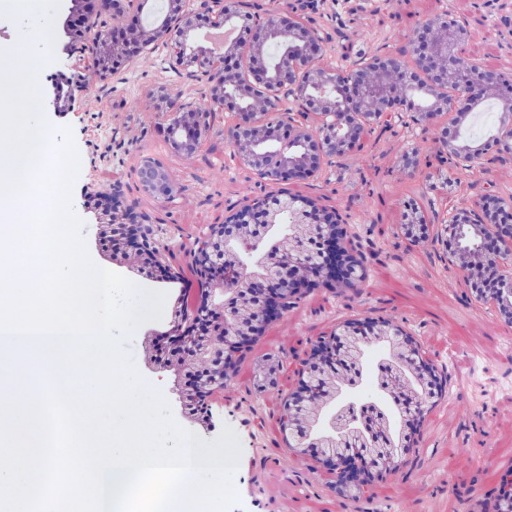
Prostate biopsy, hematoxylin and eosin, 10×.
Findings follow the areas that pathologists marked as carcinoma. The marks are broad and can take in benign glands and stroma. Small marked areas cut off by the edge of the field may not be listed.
Diagnosis: adenocarcinoma of the prostate
Gleason pattern 3: about 40% of the tissue